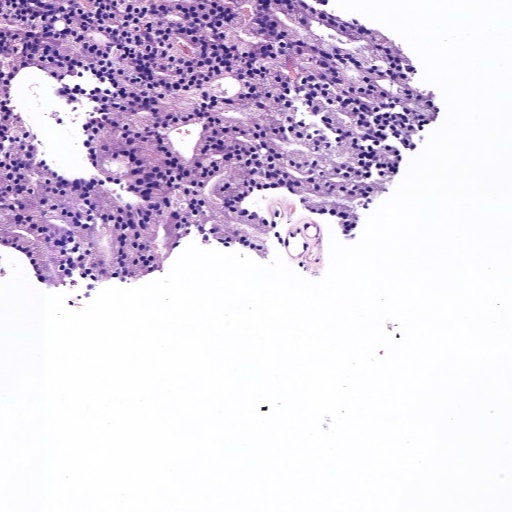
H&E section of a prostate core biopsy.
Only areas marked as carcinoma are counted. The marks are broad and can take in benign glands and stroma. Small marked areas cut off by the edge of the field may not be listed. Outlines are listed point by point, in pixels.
Diagnosis: adenocarcinoma
Gleason pattern 4: about 75% of the tissue
Cribriform glands are present.
Pattern 4:
0,230 42,272 130,274 162,261 98,180 46,166 5,100 20,68 61,74 87,62 117,79 94,155 146,198 171,250 189,225 247,239 255,225 237,198 255,185 344,185 363,175 367,120 395,93 397,62 372,34 295,0 0,0